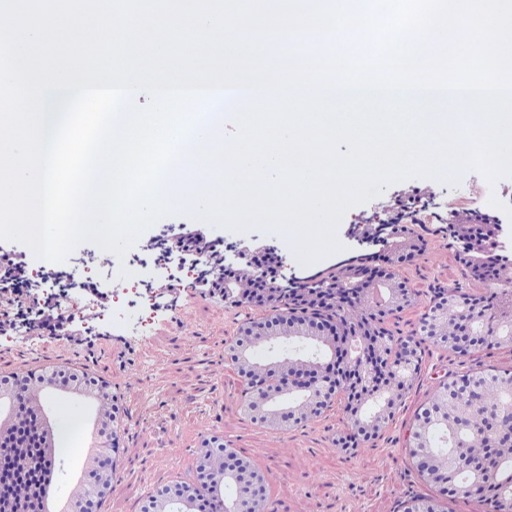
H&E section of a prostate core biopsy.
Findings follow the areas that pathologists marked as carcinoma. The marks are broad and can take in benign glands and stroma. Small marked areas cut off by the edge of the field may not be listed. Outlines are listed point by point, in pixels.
Adenocarcinoma, Gleason pattern 4 in about 60% of the tissue.
There is a cribriform component.
Pattern 4:
1,359 0,511 107,511 133,448 121,392 86,362
500,217 460,211 441,227 454,267 414,318 430,374 407,404 420,382 409,333 420,270 439,253 426,232 393,261 296,287 239,274 210,282 203,298 235,317 210,339 237,378 225,426 198,428 188,467 150,480 131,511 270,511 276,485 261,450 309,439 351,464 387,449 396,482 374,511 511,511 511,291 483,283 467,263 504,239